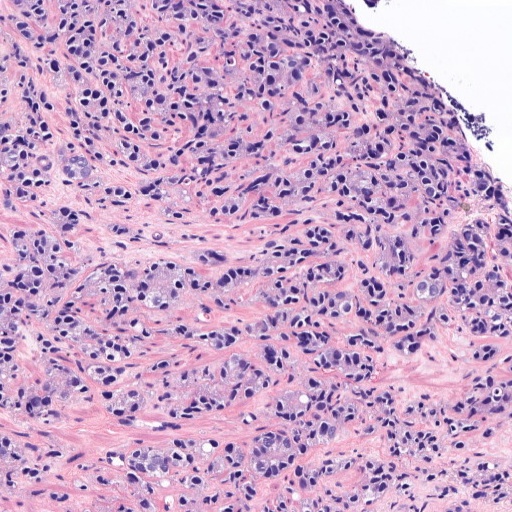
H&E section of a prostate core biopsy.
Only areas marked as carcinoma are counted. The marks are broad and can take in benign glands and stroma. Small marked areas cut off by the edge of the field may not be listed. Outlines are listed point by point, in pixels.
Prostatic adenocarcinoma, Gleason pattern 5 in about 80% of the tissue.
Pattern 5:
(0, 503) (71, 466) (78, 409) (151, 446) (264, 403) (370, 278) (400, 292) (494, 211) (478, 148) (329, 0) (0, 0)
(511, 374) (466, 396) (401, 376) (370, 379) (355, 420) (384, 447) (358, 461) (348, 503) (278, 493) (255, 511) (511, 511)